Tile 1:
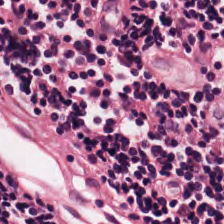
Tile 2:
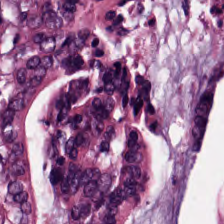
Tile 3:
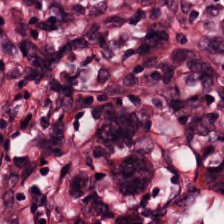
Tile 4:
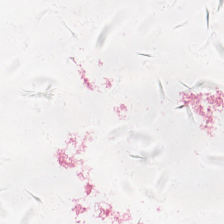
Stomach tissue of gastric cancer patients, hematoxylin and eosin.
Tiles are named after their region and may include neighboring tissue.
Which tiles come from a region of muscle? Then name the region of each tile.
None of them.
Tile 1: lymphocyte aggregate.
Tile 2: tumor epithelium.
Tile 3: tumor epithelium.
Tile 4: mucus.